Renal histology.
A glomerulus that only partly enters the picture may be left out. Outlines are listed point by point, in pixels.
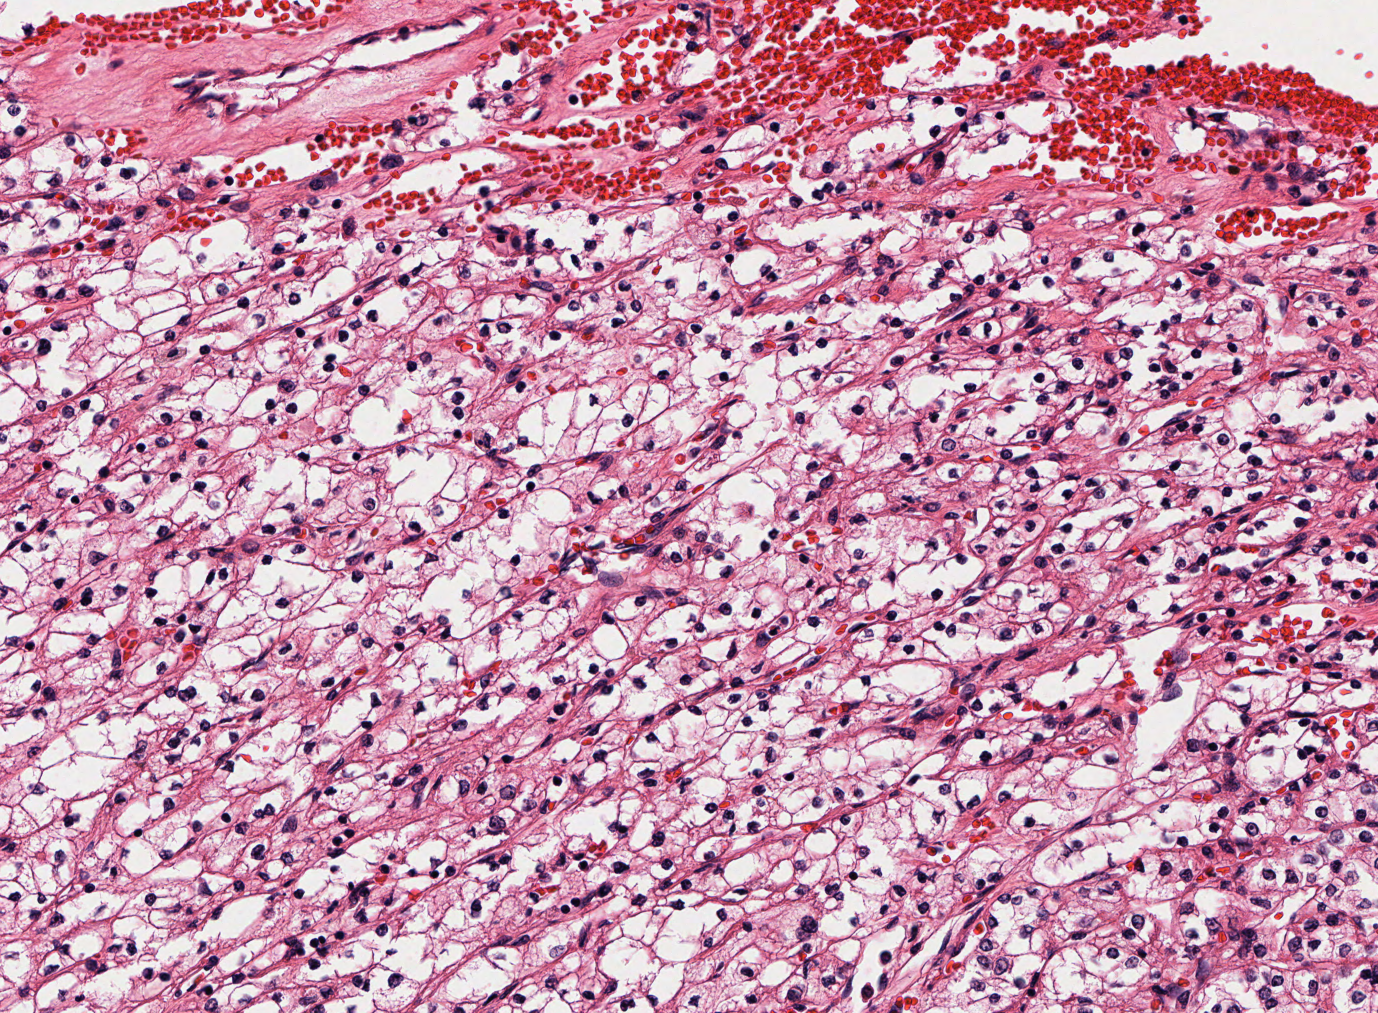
This field holds no glomerulus.